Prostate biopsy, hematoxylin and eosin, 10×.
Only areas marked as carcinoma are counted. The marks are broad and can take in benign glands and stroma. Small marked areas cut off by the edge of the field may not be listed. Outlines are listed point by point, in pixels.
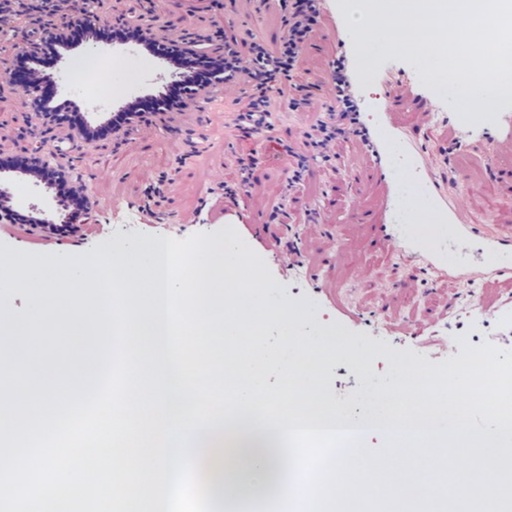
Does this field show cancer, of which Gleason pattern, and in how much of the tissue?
Benign prostatic tissue; no carcinoma.